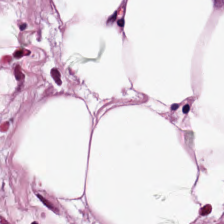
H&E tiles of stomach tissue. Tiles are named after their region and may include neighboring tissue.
Region of adipose tissue.
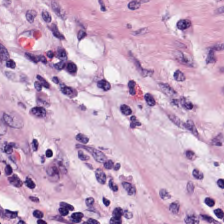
Region of stroma.
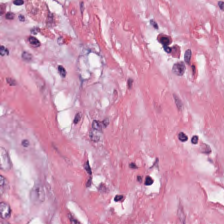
Region of stroma.
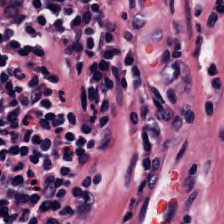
Region of lymphocyte aggregate.